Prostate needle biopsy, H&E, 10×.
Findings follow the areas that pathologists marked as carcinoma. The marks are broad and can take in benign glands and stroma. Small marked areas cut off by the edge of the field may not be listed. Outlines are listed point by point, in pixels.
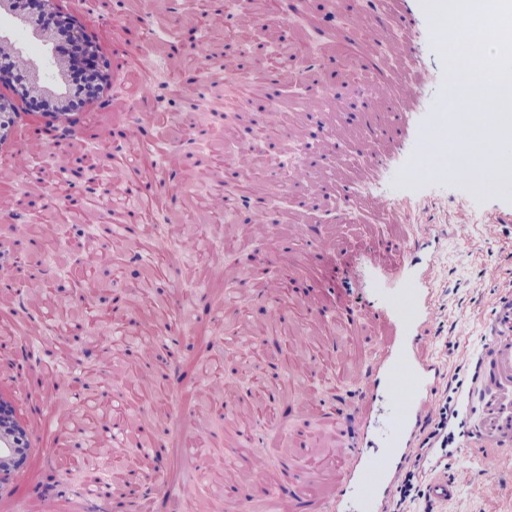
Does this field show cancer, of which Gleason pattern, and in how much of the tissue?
Benign prostatic tissue; no carcinoma.